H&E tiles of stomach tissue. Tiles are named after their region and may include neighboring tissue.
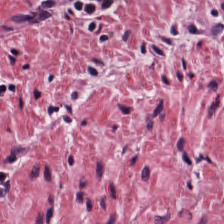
Tissue class: muscle.